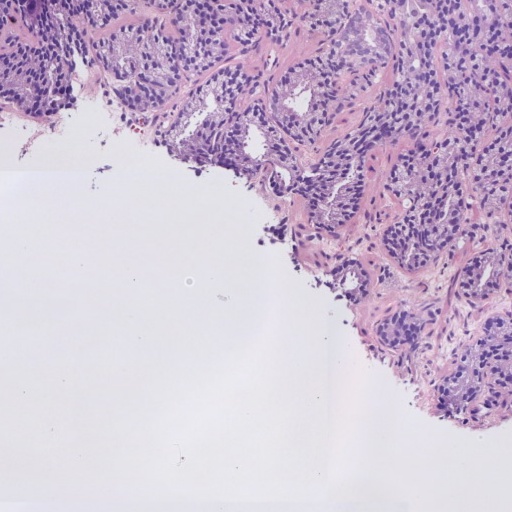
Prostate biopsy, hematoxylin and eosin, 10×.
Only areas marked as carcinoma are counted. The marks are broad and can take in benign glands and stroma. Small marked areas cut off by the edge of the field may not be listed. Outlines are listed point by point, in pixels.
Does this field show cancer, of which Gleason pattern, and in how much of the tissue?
Yes: prostatic adenocarcinoma, Gleason pattern 4.
Pattern 4 in nearly all of the tissue.
Cribriform pattern: absent.
Pattern 4:
0,0 6,125 113,94 272,193 467,429 511,418 511,0